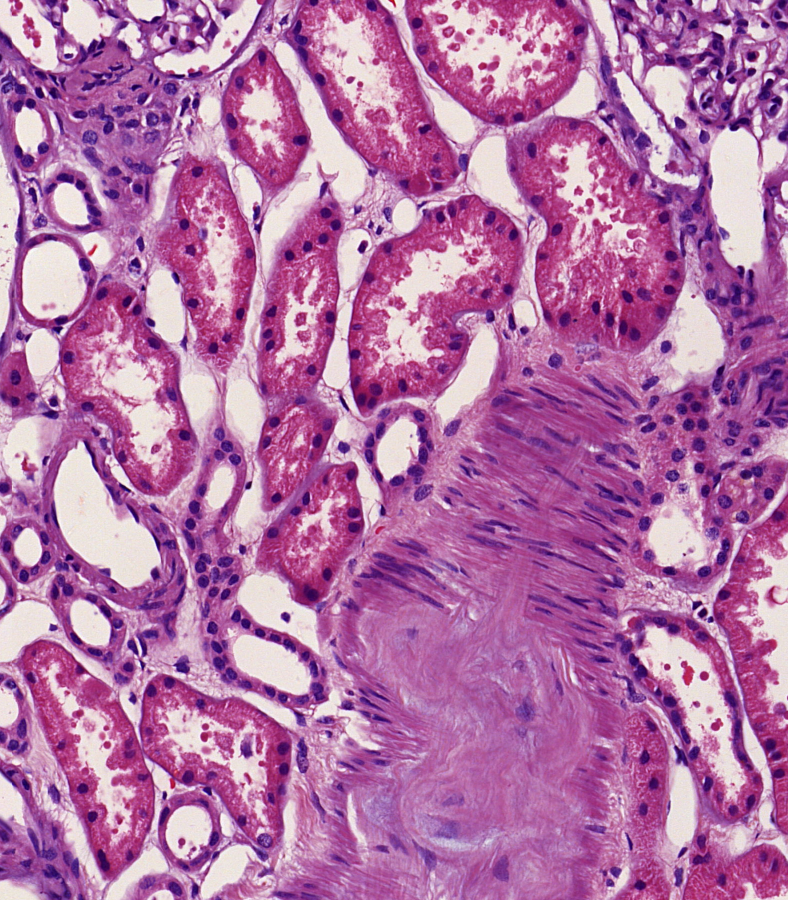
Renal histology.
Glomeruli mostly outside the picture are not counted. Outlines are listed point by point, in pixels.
Non-sclerosed glomerulus: 589,0 631,130 718,226 787,231 787,0 (cut by the edge)
One non-sclerosed glomerulus.